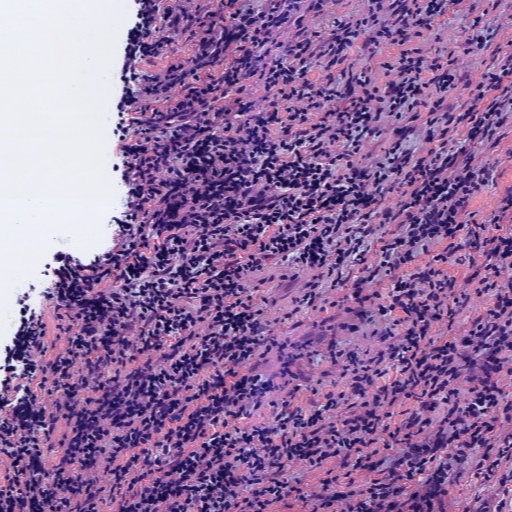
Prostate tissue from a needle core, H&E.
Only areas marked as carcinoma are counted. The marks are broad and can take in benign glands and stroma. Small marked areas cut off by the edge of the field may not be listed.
Diagnosis: adenocarcinoma of the prostate
Gleason pattern 5: about 75% of the tissue